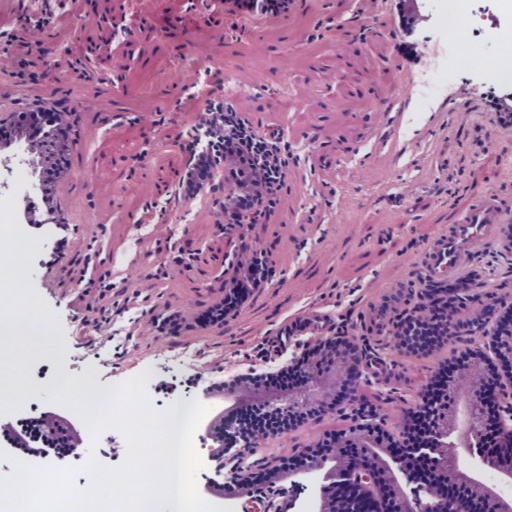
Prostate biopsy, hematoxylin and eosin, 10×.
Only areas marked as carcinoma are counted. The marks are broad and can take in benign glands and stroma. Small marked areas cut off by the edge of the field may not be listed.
Diagnosis: adenocarcinoma of the prostate
Gleason pattern 4: about 25% of the tissue